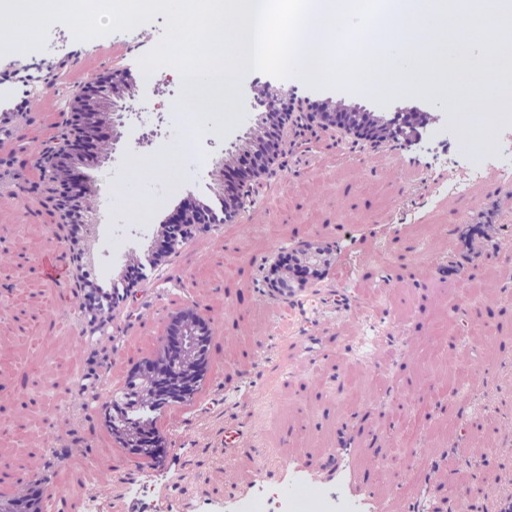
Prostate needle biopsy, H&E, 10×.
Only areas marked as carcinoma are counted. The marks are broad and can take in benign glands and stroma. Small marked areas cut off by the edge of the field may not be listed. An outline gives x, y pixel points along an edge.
Diagnosis: adenocarcinoma
Gleason pattern 3: about 10% of the tissue
Pattern 3:
(194, 303) (170, 301) (158, 330) (127, 356) (120, 395) (98, 408) (79, 408) (90, 426) (70, 450) (27, 476) (0, 473) (0, 511) (54, 511) (56, 486) (87, 455) (112, 459) (142, 491) (165, 488) (172, 474) (175, 425) (199, 408) (208, 378) (210, 333) (208, 327) (207, 341)